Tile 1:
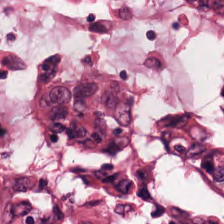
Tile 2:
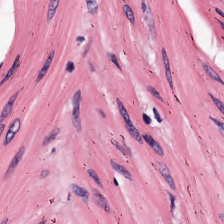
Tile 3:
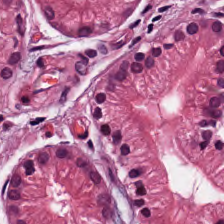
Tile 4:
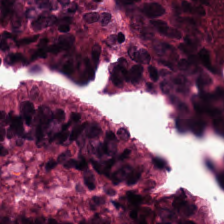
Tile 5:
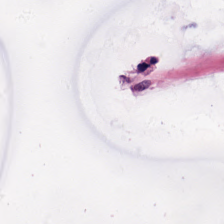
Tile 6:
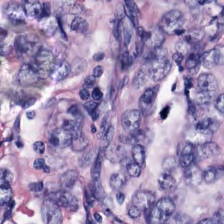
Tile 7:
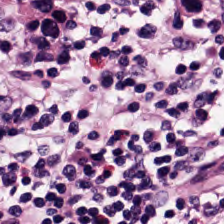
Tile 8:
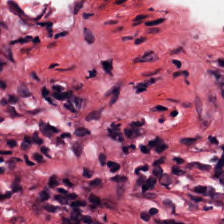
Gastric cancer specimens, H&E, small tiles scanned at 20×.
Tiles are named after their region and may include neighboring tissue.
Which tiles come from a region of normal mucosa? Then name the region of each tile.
Tile 3.
Tile 1: tumor epithelium.
Tile 2: muscle.
Tile 3: normal mucosa.
Tile 4: tumor epithelium.
Tile 5: mucus.
Tile 6: tumor epithelium.
Tile 7: lymphocyte aggregate.
Tile 8: stroma.